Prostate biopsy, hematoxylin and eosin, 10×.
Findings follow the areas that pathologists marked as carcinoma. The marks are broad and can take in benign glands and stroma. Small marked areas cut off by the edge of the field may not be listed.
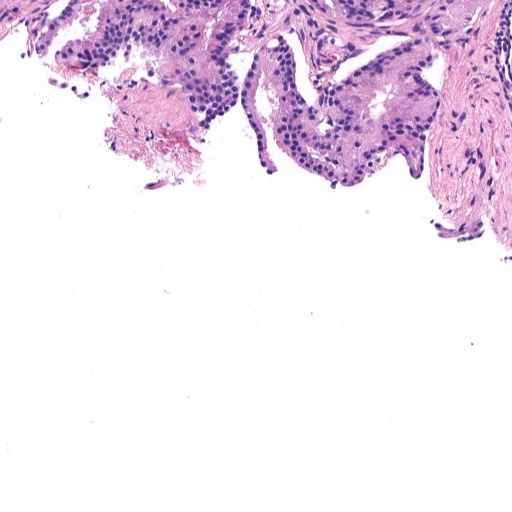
Adenocarcinoma, Gleason pattern 4 in about 60% of the tissue.